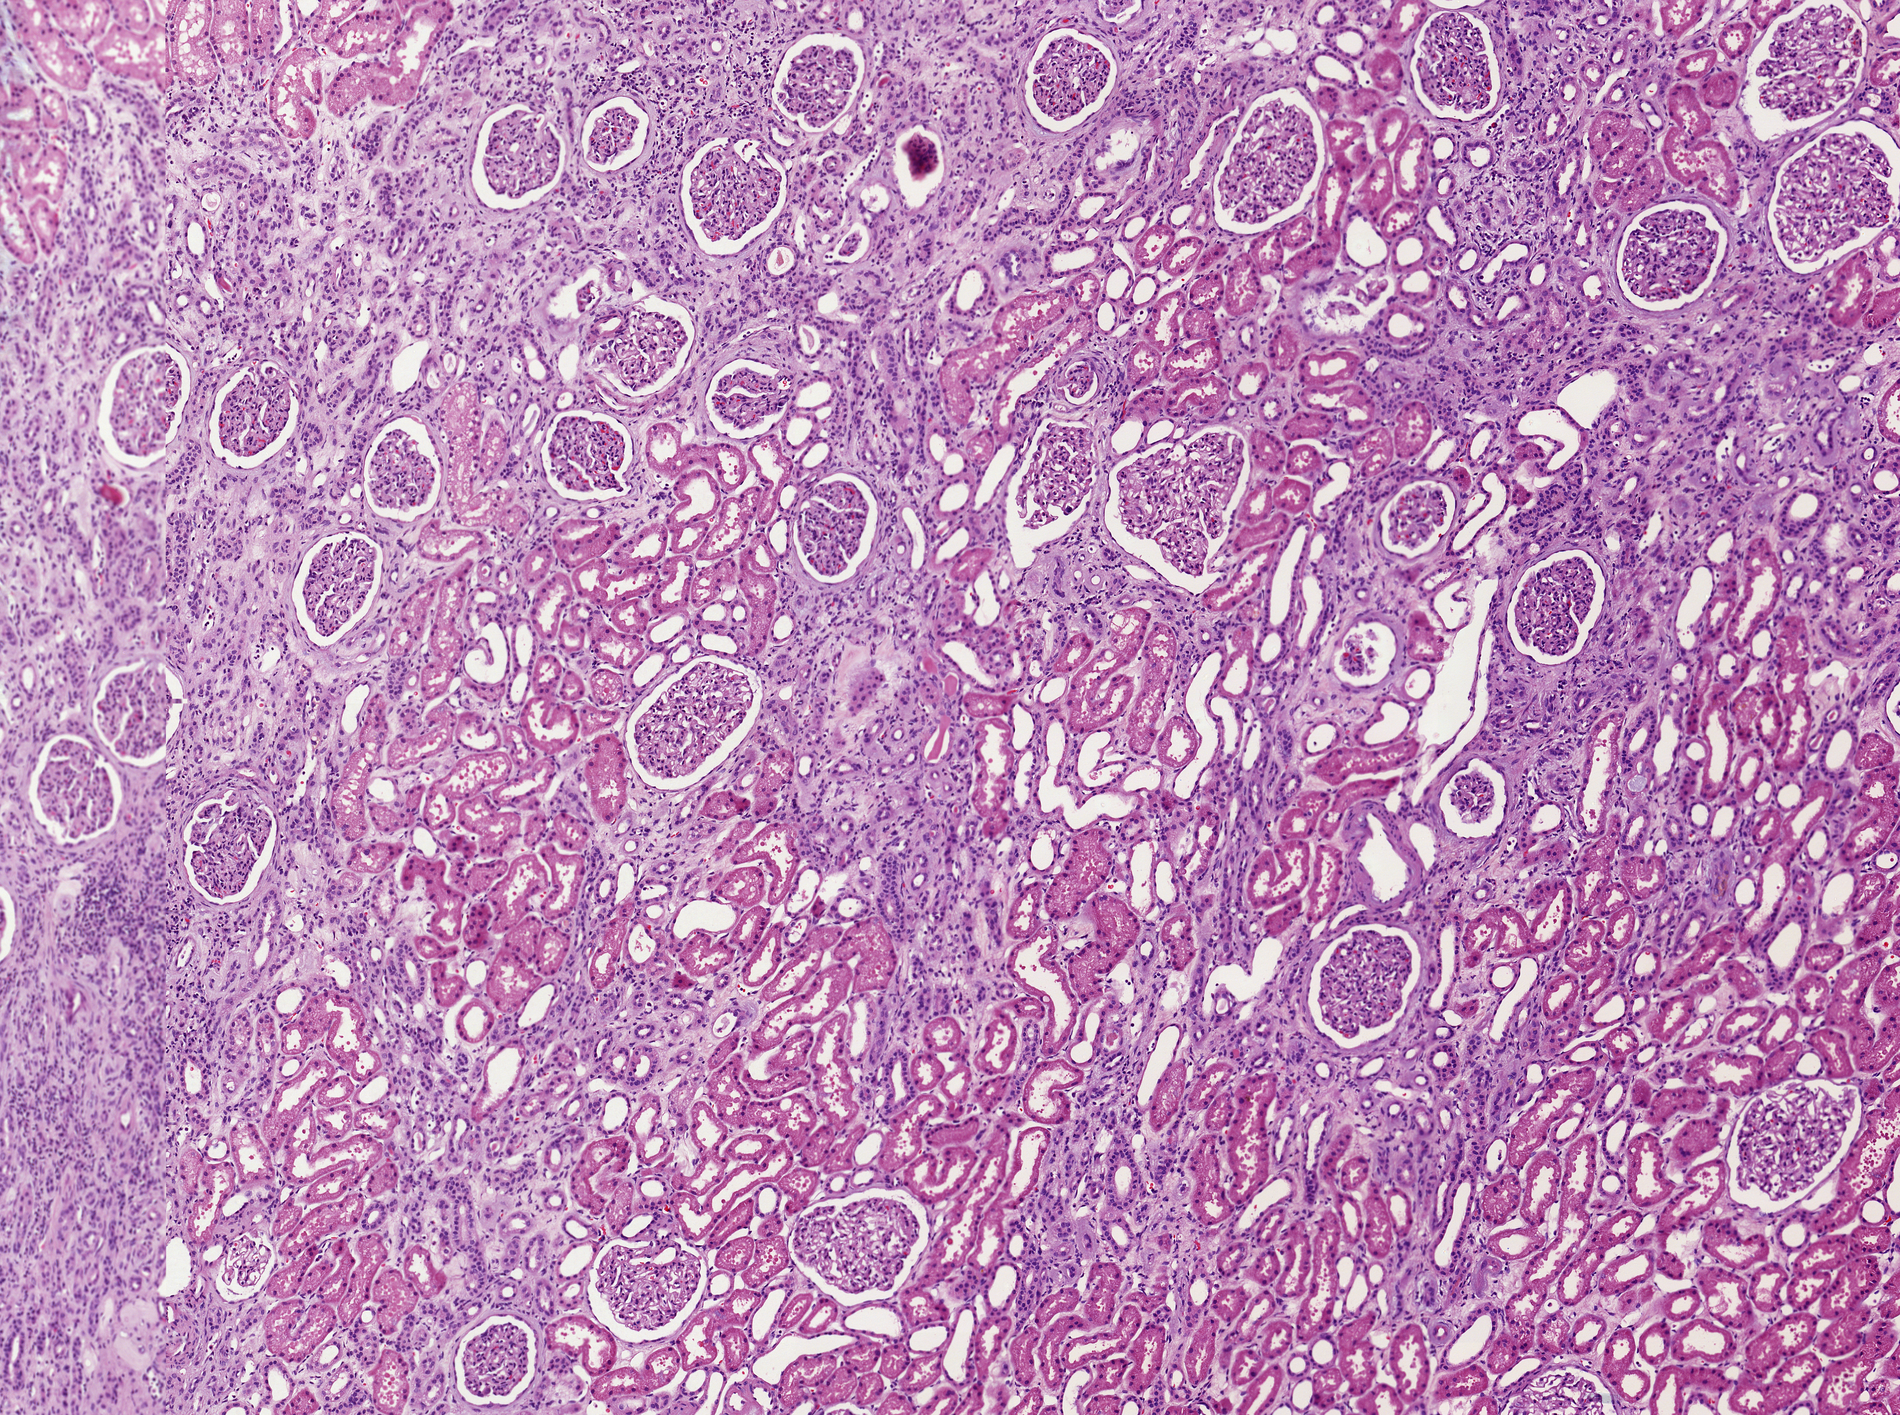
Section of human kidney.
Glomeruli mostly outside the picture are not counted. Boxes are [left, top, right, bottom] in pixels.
Non-sclerosed glomerulus: [28, 731, 126, 847]
Non-sclerosed glomerulus: [89, 656, 189, 766]
Non-sclerosed glomerulus: [96, 337, 197, 475]
Non-sclerosed glomerulus: [178, 787, 285, 907]
Non-sclerosed glomerulus: [208, 358, 304, 475]
Non-sclerosed glomerulus: [214, 1225, 280, 1308]
Non-sclerosed glomerulus: [291, 527, 390, 650]
Non-sclerosed glomerulus: [361, 413, 446, 525]
Non-sclerosed glomerulus: [448, 1311, 543, 1411]
Non-sclerosed glomerulus: [468, 98, 570, 216]
Non-sclerosed glomerulus: [541, 405, 639, 507]
Non-sclerosed glomerulus: [578, 91, 653, 176]
Non-sclerosed glomerulus: [583, 293, 699, 398]
Non-sclerosed glomerulus: [585, 1230, 712, 1348]
Non-sclerosed glomerulus: [621, 654, 768, 797]
Non-sclerosed glomerulus: [675, 131, 792, 258]
Non-sclerosed glomerulus: [706, 355, 796, 443]
Non-sclerosed glomerulus: [766, 26, 868, 138]
Non-sclerosed glomerulus: [786, 1184, 935, 1305]
Non-sclerosed glomerulus: [791, 472, 881, 587]
Non-sclerosed glomerulus: [1001, 417, 1104, 574]
Non-sclerosed glomerulus: [1019, 23, 1121, 135]
Non-sclerosed glomerulus: [1058, 355, 1102, 405]
Non-sclerosed glomerulus: [1104, 418, 1256, 597]
Non-sclerosed glomerulus: [1208, 81, 1331, 241]
Non-sclerosed glomerulus: [1304, 921, 1421, 1051]
Non-sclerosed glomerulus: [1379, 475, 1458, 560]
Non-sclerosed glomerulus: [1408, 6, 1505, 123]
Non-sclerosed glomerulus: [1437, 757, 1508, 841]
Non-sclerosed glomerulus: [1505, 548, 1611, 669]
Non-sclerosed glomerulus: [1617, 194, 1736, 312]
Non-sclerosed glomerulus: [1722, 1075, 1866, 1215]
Non-sclerosed glomerulus: [1740, 0, 1876, 149] (cut by the edge)
Non-sclerosed glomerulus: [1768, 117, 1899, 276] (cut by the edge)
34 glomeruli, none sclerotic.